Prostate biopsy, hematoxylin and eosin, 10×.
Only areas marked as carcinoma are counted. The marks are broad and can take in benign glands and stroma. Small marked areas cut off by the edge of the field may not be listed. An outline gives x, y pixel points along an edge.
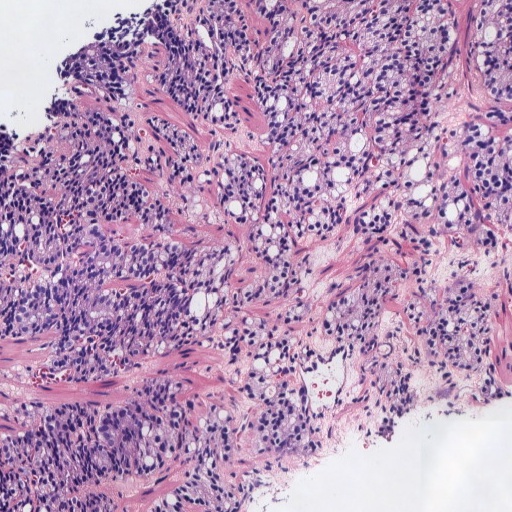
Adenocarcinoma, Gleason pattern 4 in nearly all of the tissue.
Cribriform pattern: absent.
Pattern 4:
(511, 0) (217, 4) (21, 139) (0, 511) (221, 511) (302, 432) (511, 394)